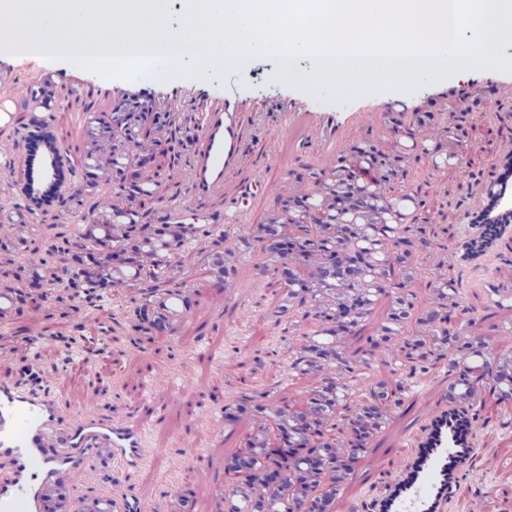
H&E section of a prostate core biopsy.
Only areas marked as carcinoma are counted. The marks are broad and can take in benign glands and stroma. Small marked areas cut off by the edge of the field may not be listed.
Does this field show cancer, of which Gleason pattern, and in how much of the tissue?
Yes: adenocarcinoma, Gleason pattern 4.
Pattern 4 in about 65% of the tissue.
No cribriform glands.